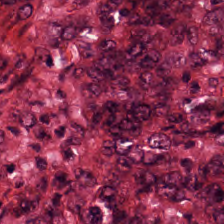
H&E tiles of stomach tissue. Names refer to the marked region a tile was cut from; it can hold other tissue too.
Tissue type: tumor epithelium.
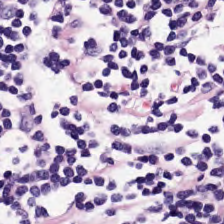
Tissue type: lymphocyte aggregate.
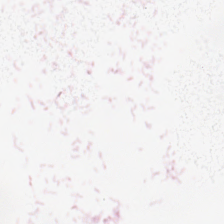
Tissue type: mucus.
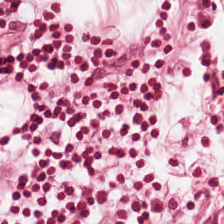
Tissue type: lymphocyte aggregate.